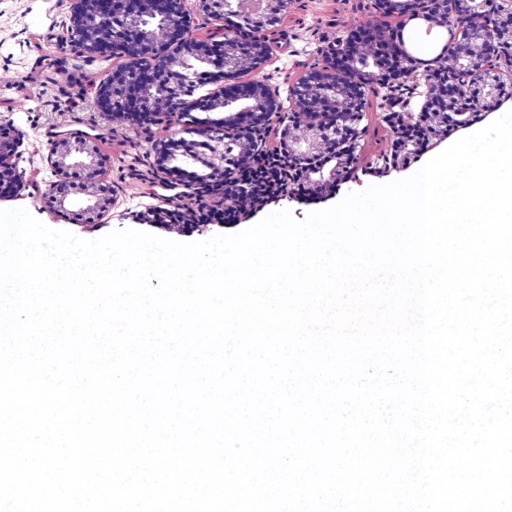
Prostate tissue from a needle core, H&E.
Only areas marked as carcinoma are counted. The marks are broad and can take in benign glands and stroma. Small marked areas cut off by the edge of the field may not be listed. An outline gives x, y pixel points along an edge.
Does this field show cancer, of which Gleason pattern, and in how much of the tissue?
Yes: prostatic adenocarcinoma, Gleason patterns 4 and 3.
Pattern 4 in about 20% and pattern 3 in about 10% of the tissue.
Pattern 4:
(0, 119) (0, 203) (16, 200) (22, 194) (24, 178) (6, 161) (25, 147) (27, 136) (18, 122)
(511, 0) (363, 0) (381, 15) (414, 15) (396, 31) (405, 67) (371, 90) (375, 118) (390, 141) (396, 171) (481, 118) (505, 96) (511, 82)
Pattern 3:
(61, 133) (46, 146) (43, 154) (43, 165) (51, 182) (46, 183) (38, 194) (39, 207) (55, 221) (71, 226) (95, 226) (101, 215) (118, 199) (116, 192) (96, 185) (109, 168) (108, 157) (98, 144) (78, 133)
(208, 17) (240, 35) (259, 38) (279, 31) (290, 8) (301, 0) (195, 0)